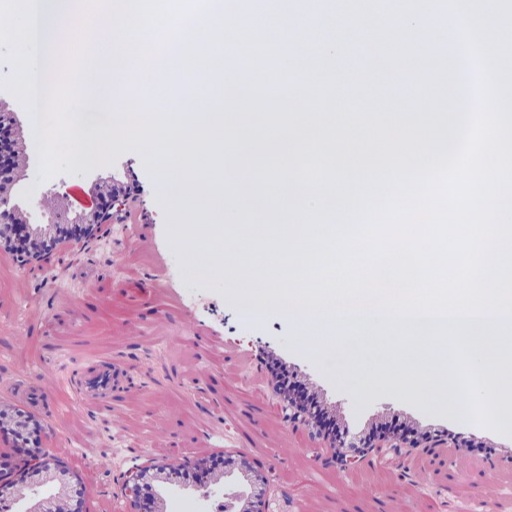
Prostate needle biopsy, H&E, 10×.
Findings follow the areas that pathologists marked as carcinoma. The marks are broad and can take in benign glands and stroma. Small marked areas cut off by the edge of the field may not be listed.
No carcinoma. Benign prostate.